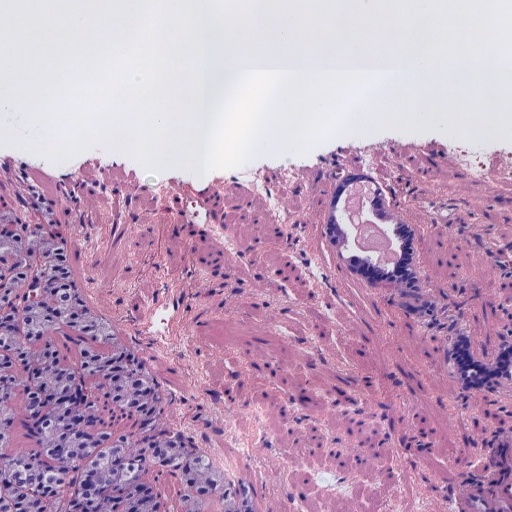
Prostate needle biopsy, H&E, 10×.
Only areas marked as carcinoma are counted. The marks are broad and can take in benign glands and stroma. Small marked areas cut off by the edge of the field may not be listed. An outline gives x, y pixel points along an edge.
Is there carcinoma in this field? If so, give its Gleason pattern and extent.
Yes: adenocarcinoma of the prostate, Gleason pattern 5.
Pattern 5 in about 25% of the tissue.
Pattern 5:
0,160 0,511 261,511 244,476 156,416 151,367 79,295 31,175